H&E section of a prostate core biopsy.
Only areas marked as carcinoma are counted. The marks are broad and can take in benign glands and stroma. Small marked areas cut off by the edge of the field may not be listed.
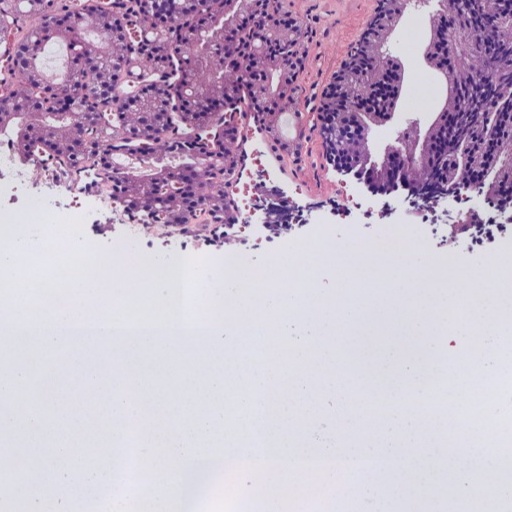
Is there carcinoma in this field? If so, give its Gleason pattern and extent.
Yes: adenocarcinoma of the prostate, Gleason pattern 4.
Pattern 4 in about 55% of the tissue.
Cribriform pattern: absent.